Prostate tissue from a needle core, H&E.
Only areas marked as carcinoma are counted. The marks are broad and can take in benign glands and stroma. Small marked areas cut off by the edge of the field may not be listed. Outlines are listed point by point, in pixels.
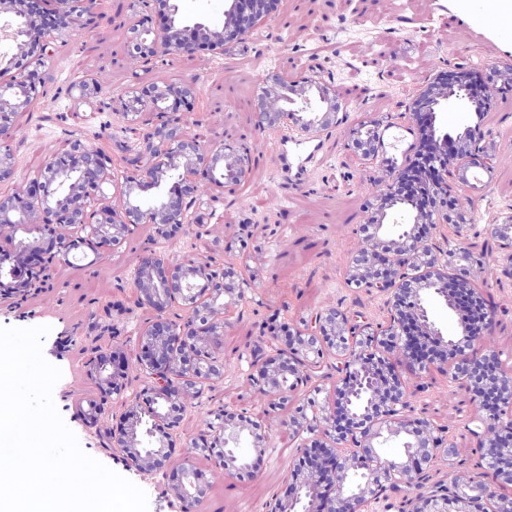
Diagnosis: adenocarcinoma of the prostate
Gleason pattern 4: about 15% of the tissue
Gleason pattern 3: about 5% of the tissue
Cribriform pattern: absent.
Pattern 4:
190,82 167,77 108,96 88,76 44,91 56,72 44,58 0,85 0,306 33,295 53,260 90,273 145,228 179,224 200,236 217,226 224,210 202,188 205,155 179,131 199,103
447,441 442,450 441,471 435,485 435,496 441,498 437,492 463,495 477,511 511,511 511,492 497,489 477,474 468,472 464,467 460,442 454,439
Pattern 3:
90,352 87,371 104,390 117,417 120,450 133,471 154,478 170,503 196,511 216,483 252,483 268,471 269,432 255,415 220,401 208,408 185,439 180,438 177,426 188,402 163,387 138,384 127,359 132,341 126,340 117,350
151,255 139,260 135,264 130,275 130,281 136,291 137,308 139,312 133,328 138,329 151,315 158,312 167,312 169,309 174,307 174,301 172,300 172,295 165,281 165,275 158,259